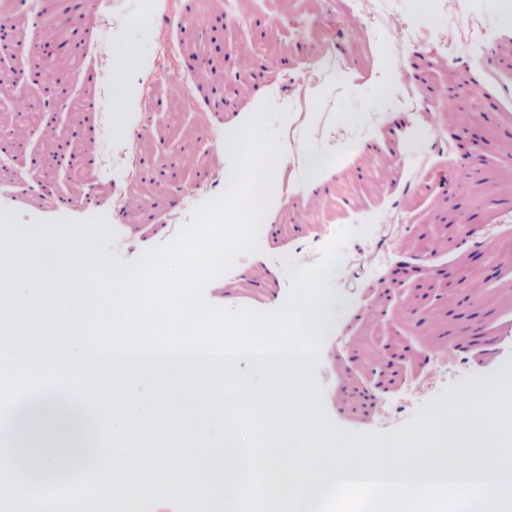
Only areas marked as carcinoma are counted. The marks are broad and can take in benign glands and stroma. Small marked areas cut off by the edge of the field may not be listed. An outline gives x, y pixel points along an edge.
Prostate needle biopsy, H&E, 10×.
No carcinoma. Benign prostate.